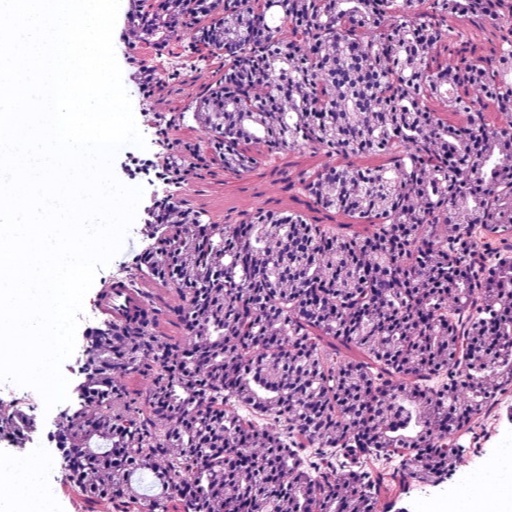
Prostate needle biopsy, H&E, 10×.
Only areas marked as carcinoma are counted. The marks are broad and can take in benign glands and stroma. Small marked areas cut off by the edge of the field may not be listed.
Diagnosis: prostatic adenocarcinoma
Gleason pattern 4: nearly all of the tissue
No cribriform glands.